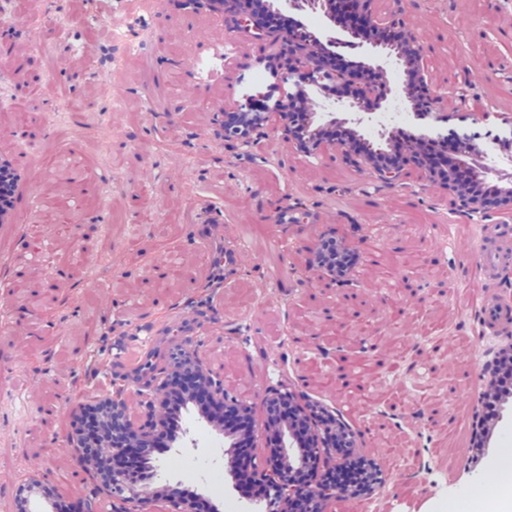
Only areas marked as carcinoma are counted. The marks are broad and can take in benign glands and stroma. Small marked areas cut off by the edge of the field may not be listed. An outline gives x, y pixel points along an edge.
Prostate needle biopsy, H&E, 10×.
No carcinoma. Benign prostate.